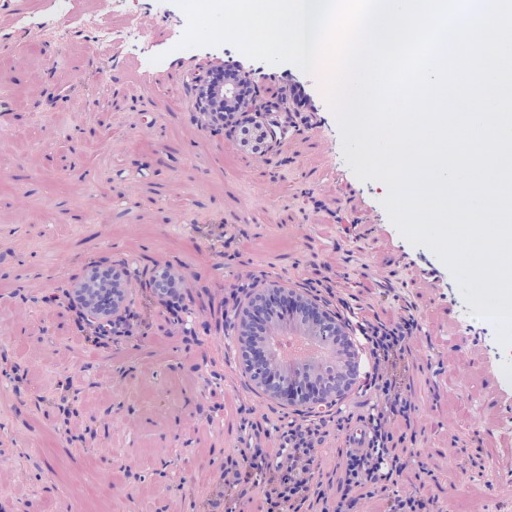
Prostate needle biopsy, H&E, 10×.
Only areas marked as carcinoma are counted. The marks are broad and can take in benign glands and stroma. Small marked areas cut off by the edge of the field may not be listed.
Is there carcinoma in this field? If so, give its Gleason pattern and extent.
No carcinoma. Benign prostate.